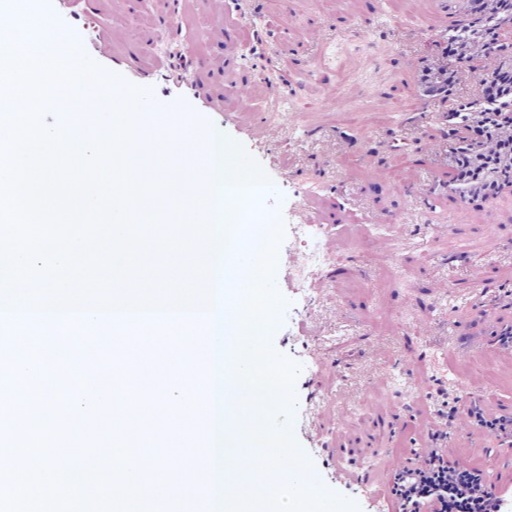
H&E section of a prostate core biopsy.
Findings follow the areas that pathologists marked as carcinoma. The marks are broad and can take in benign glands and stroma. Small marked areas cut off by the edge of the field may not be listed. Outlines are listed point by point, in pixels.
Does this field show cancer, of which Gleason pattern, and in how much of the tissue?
Yes: prostatic adenocarcinoma, Gleason pattern 4.
Pattern 4 in about 15% of the tissue.
Cribriform pattern: absent.
Pattern 4:
511,0 497,0 452,33 422,85 417,106 422,176 433,200 449,213 511,206